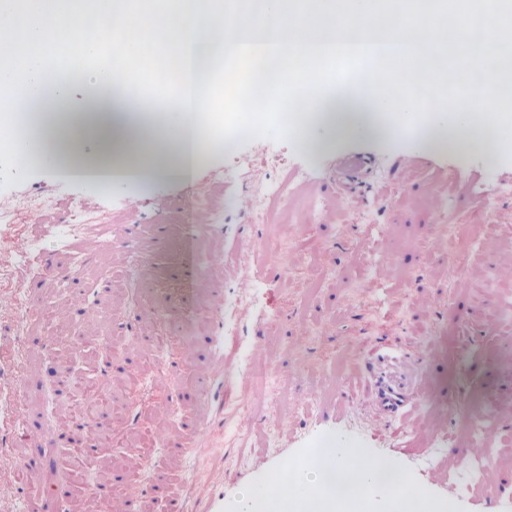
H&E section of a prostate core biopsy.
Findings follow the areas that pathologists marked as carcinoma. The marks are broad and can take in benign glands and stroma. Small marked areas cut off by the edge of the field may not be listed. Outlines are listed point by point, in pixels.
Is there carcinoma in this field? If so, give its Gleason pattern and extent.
Benign prostatic tissue; no carcinoma.